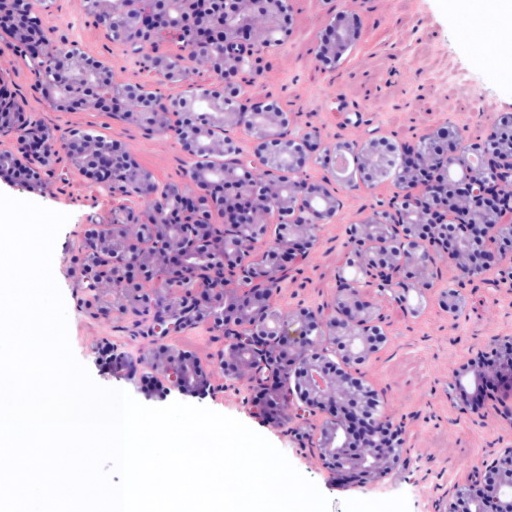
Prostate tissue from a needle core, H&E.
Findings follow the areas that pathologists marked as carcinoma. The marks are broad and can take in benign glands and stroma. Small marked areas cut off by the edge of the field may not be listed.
Prostatic adenocarcinoma, Gleason pattern 4 in about 75% of the tissue.